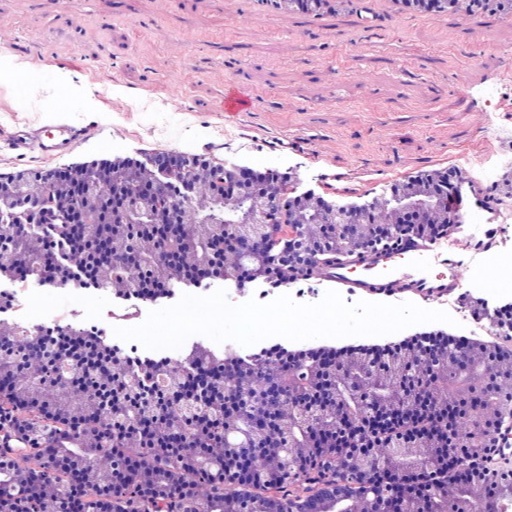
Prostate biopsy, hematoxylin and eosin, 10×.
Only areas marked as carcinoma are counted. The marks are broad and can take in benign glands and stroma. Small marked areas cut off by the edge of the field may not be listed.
Prostatic adenocarcinoma, Gleason pattern 4 in about 35% of the tissue.
Cribriform glands are present.